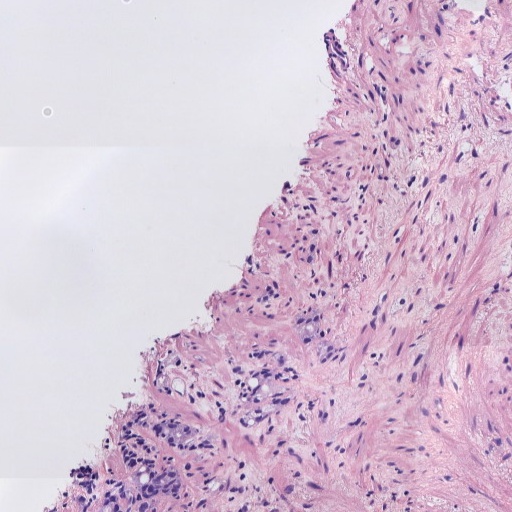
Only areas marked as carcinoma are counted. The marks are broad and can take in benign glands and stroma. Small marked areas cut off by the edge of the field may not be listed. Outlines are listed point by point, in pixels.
Prostate tissue from a needle core, H&E.
Adenocarcinoma, Gleason pattern 4 in about 15% of the tissue.
Cribriform pattern: absent.
Pattern 4:
324,307 309,303 287,321 286,338 243,350 222,389 202,389 195,369 176,355 165,357 147,403 118,413 104,457 66,478 60,510 153,511 173,504 182,488 181,463 215,453 220,435 259,429 290,408 294,395 288,390 302,377 296,362 328,370 346,360 347,345 326,325